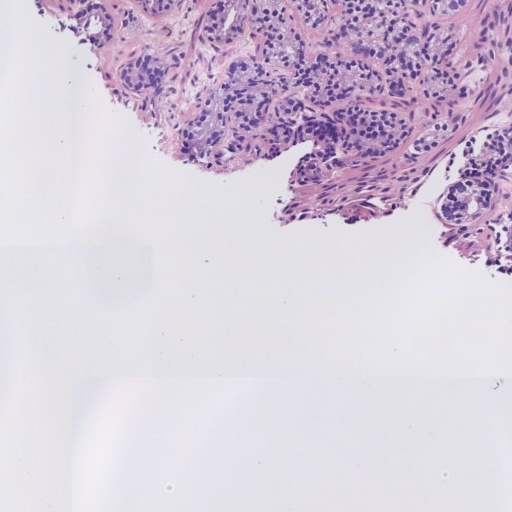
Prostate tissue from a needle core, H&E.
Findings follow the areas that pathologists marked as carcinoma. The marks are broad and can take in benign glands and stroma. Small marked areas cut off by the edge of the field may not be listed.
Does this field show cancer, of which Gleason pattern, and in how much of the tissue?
Yes: prostatic adenocarcinoma, Gleason pattern 4.
Pattern 4 in nearly all of the tissue.